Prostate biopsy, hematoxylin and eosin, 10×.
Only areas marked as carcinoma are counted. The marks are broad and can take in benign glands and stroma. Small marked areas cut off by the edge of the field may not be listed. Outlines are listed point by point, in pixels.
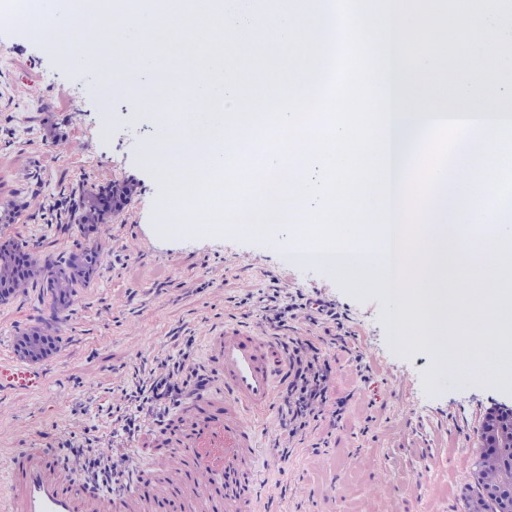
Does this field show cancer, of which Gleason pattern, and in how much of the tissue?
Yes: adenocarcinoma of the prostate, Gleason patterns 5 and 4.
Pattern 5 in about 25% and pattern 4 in about 20% of the tissue.
Pattern 5:
(367, 320) (357, 317) (348, 304) (330, 294) (302, 286) (292, 274) (259, 271) (263, 283) (251, 293) (241, 293) (240, 283) (226, 276) (214, 276) (168, 303) (179, 306) (192, 300) (204, 301) (202, 306) (216, 320) (208, 326) (209, 349) (204, 356) (195, 351) (199, 330) (194, 328) (194, 322) (181, 320) (169, 327) (154, 346) (140, 346) (131, 353) (124, 391) (114, 398) (72, 401) (64, 407) (64, 414) (75, 418) (78, 426) (63, 432) (56, 428) (30, 431) (14, 443) (13, 458) (28, 444) (56, 445) (71, 455) (82, 480) (102, 494) (114, 494) (119, 485) (129, 485) (133, 480) (135, 437) (141, 431) (156, 431) (188, 401) (221, 394) (225, 398) (239, 397) (217, 351) (217, 330) (221, 326) (255, 329) (276, 341) (288, 362) (275, 382) (277, 400) (256, 425) (258, 436) (267, 444) (258, 458) (254, 497) (258, 503) (254, 511) (285, 510) (289, 504) (285, 466) (296, 446) (305, 445) (309, 435) (313, 440) (304, 457) (320, 459) (331, 454) (332, 436) (347, 424) (353, 394) (378, 379) (372, 364) (374, 352) (362, 331)
Pattern 4:
(63, 96) (49, 98) (34, 107) (31, 115) (19, 118) (22, 124) (36, 124) (49, 147) (31, 197) (0, 195) (0, 229) (4, 232) (0, 239) (0, 306) (9, 306) (21, 296) (35, 304) (28, 307) (29, 324) (12, 329) (6, 339) (10, 359) (21, 369) (39, 368) (50, 359) (61, 358) (67, 336) (60, 326) (78, 302) (76, 293) (86, 294) (94, 286) (109, 250) (94, 235) (108, 221) (118, 220) (138, 195) (140, 203) (138, 175) (112, 181) (93, 177) (82, 165) (84, 174) (72, 183) (76, 170) (67, 159) (67, 143) (74, 131)
(491, 403) (482, 416) (471, 476) (460, 489) (463, 511) (511, 511) (511, 406)